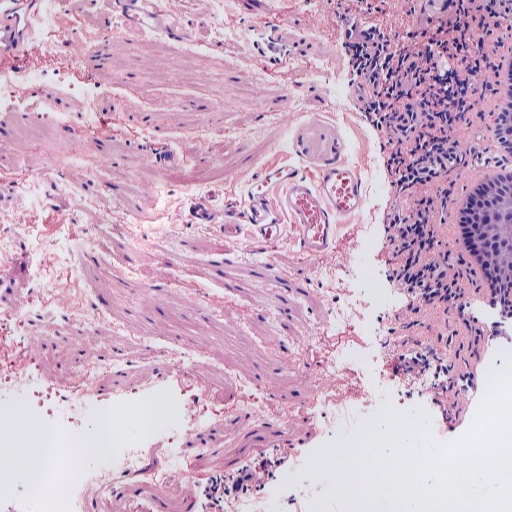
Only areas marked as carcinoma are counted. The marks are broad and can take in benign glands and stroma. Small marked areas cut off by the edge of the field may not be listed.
Prostate biopsy, hematoxylin and eosin, 10×.
No carcinoma. Benign prostate.